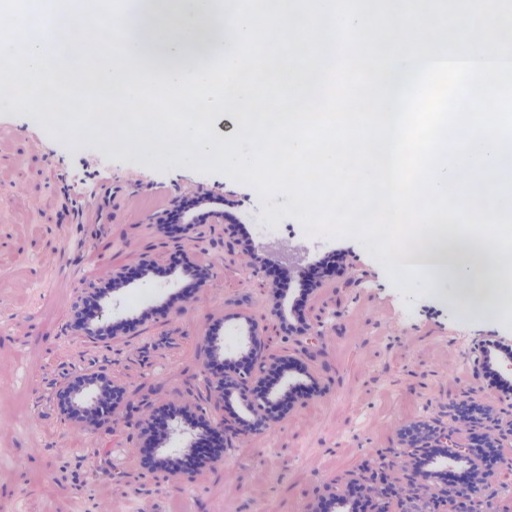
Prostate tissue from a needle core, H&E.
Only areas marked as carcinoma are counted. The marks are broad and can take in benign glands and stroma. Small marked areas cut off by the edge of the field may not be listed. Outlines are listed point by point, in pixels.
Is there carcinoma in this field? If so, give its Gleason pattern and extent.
Benign prostatic tissue; no carcinoma.